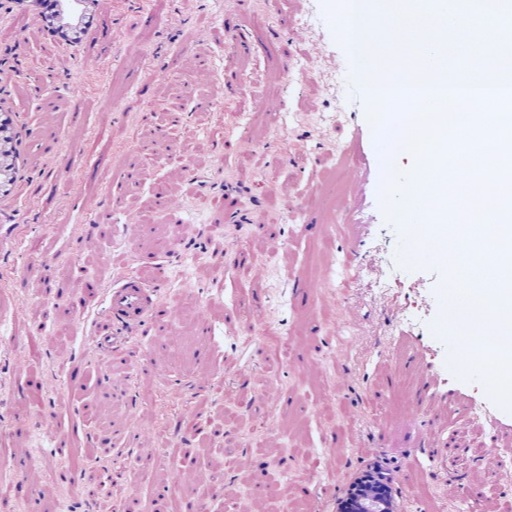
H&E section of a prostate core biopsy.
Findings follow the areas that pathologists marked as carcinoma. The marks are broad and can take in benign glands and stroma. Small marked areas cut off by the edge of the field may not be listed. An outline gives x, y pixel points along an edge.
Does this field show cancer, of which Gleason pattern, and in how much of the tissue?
No carcinoma. Benign prostate.